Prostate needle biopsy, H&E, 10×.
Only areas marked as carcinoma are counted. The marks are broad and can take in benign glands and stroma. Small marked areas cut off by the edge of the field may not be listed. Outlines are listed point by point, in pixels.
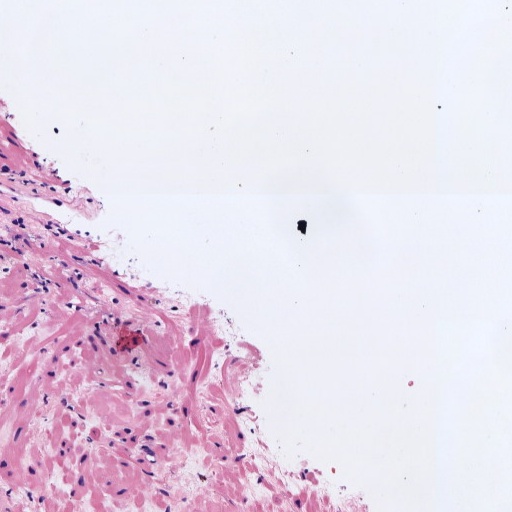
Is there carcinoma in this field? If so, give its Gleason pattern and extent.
Benign prostatic tissue; no carcinoma.